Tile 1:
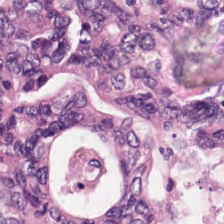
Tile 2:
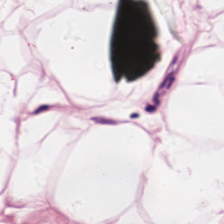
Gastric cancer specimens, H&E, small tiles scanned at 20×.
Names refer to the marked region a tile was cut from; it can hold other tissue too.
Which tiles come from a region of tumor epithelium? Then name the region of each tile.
Tile 1.
Tile 1: tumor epithelium.
Tile 2: adipose tissue.